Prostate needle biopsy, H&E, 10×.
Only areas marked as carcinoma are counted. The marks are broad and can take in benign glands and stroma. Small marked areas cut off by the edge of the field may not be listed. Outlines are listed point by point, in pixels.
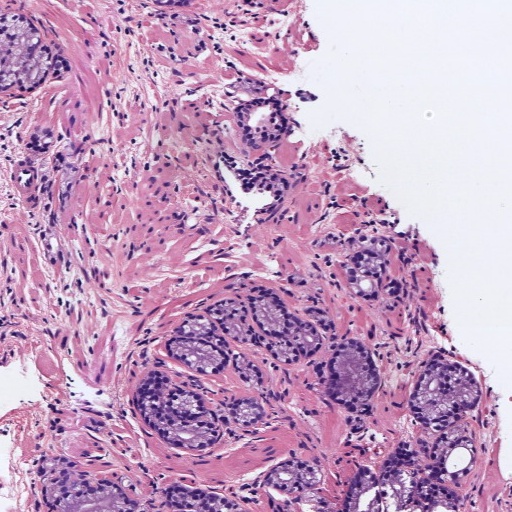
Prostatic adenocarcinoma, Gleason pattern 4 in under 5% of the tissue.
Pattern 4:
(0, 6) (0, 94) (25, 97) (44, 86) (57, 55) (53, 45) (44, 42) (44, 31) (31, 16)